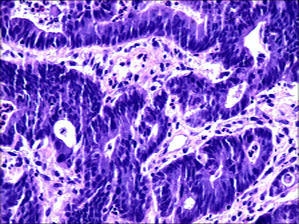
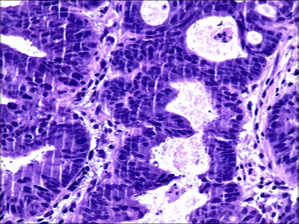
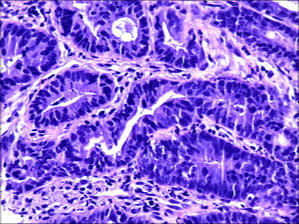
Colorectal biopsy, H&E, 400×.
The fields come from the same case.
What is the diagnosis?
Adenocarcinoma.